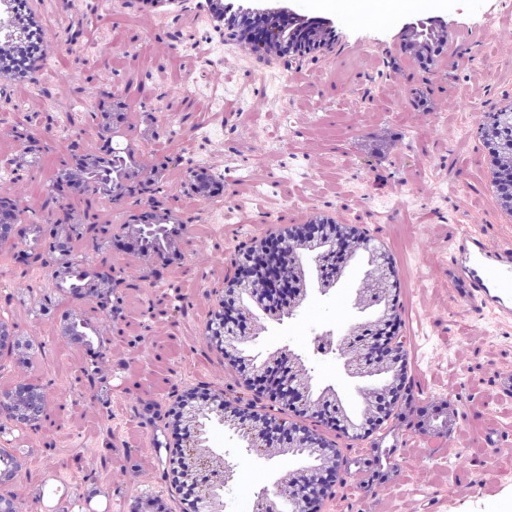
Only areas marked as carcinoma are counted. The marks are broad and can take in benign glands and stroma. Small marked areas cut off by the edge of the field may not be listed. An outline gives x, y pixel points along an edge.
Prostate biopsy, hematoxylin and eosin, 10×.
Adenocarcinoma of the prostate, Gleason pattern 3 in about 45% of the tissue.
Pattern 3:
(111, 78) (82, 86) (49, 156) (0, 182) (0, 511) (179, 511) (116, 384) (125, 304) (215, 225) (228, 179) (203, 136) (158, 135)
(431, 13) (387, 36) (372, 80) (343, 121) (374, 191) (401, 225) (422, 301) (432, 371) (404, 404) (405, 431) (434, 458) (505, 480) (511, 301) (492, 291) (480, 263) (511, 268) (511, 92) (482, 89) (455, 37)